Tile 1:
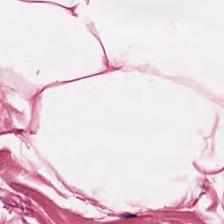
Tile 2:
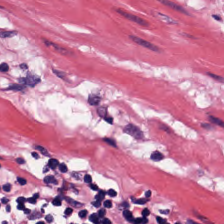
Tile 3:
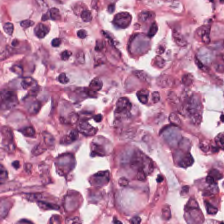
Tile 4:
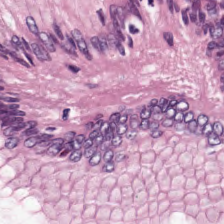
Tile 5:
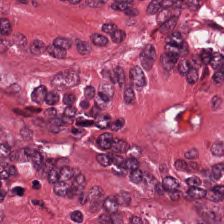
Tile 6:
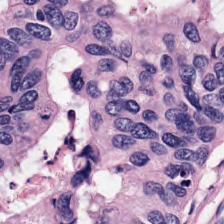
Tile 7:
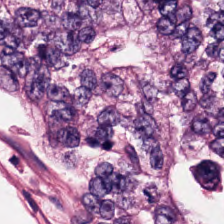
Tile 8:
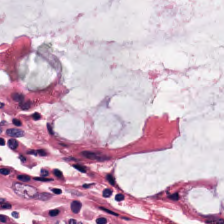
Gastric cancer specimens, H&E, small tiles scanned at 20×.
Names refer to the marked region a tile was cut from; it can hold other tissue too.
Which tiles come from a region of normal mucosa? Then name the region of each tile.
Tile 4.
Tile 1: adipose tissue.
Tile 2: muscle.
Tile 3: tumor epithelium.
Tile 4: normal mucosa.
Tile 5: tumor epithelium.
Tile 6: tumor epithelium.
Tile 7: tumor epithelium.
Tile 8: mucus.